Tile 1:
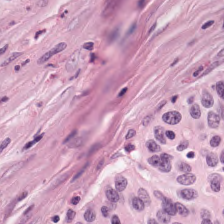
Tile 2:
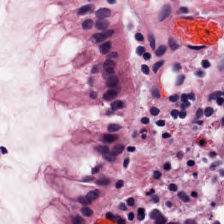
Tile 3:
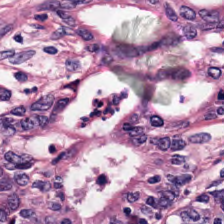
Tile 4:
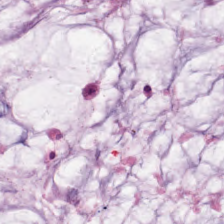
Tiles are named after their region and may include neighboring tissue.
H&E tiles of stomach tissue.
Tile 1: stroma.
Tile 2: normal gastric mucosa.
Tile 3: tumor epithelium.
Tile 4: mucin.